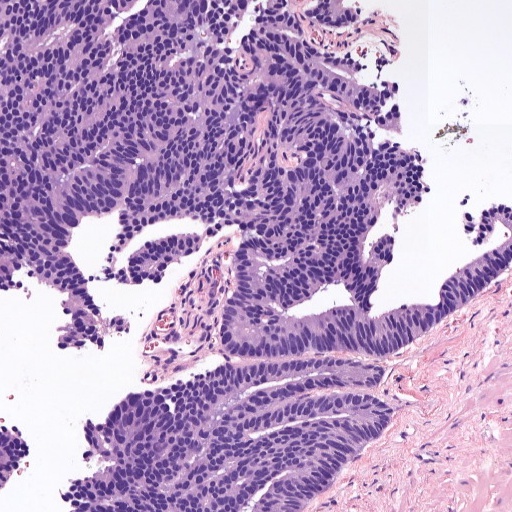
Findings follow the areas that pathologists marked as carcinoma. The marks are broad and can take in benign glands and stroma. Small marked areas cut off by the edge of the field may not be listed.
Prostate biopsy, hematoxylin and eosin, 10×.
Diagnosis: adenocarcinoma of the prostate
Gleason pattern 4: about 25% of the tissue
Cribriform glands are present.